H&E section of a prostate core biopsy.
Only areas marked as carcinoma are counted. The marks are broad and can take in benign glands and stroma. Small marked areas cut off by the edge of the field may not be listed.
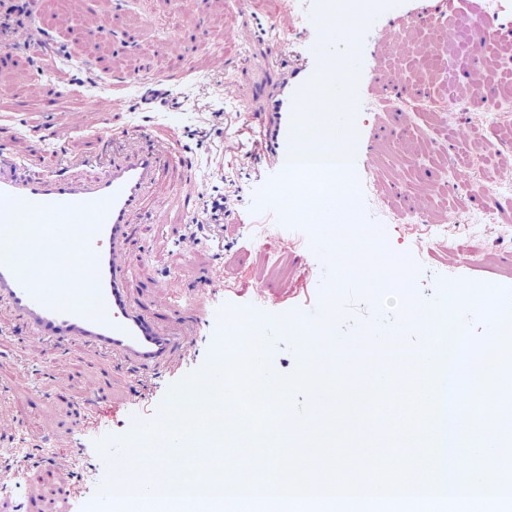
No carcinoma. Benign prostate.